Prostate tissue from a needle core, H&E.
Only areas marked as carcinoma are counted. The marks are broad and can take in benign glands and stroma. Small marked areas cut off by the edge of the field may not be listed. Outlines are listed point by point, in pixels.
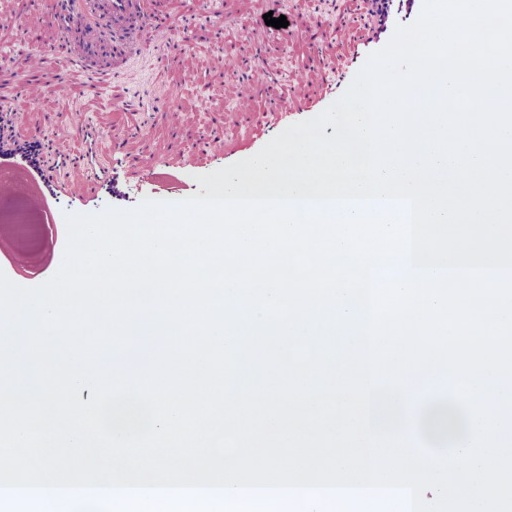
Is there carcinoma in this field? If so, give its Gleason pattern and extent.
No carcinoma. Benign prostate.